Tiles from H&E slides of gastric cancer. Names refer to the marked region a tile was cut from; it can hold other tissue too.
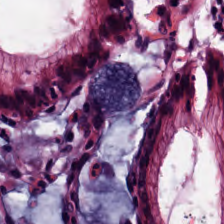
Region of normal gastric mucosa.
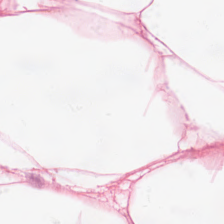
Region of adipose tissue.
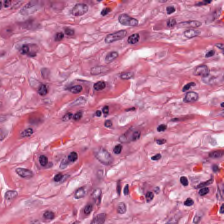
Region of stroma.
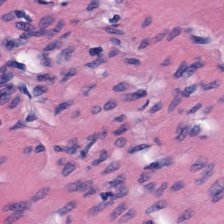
Region of smooth muscle.